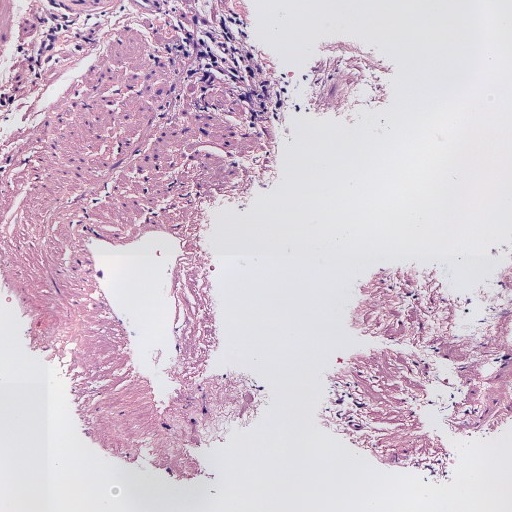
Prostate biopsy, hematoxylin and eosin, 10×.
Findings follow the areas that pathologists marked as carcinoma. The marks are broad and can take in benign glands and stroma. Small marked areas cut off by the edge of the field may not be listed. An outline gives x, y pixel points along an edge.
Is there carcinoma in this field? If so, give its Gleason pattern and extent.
No carcinoma. Benign prostate.